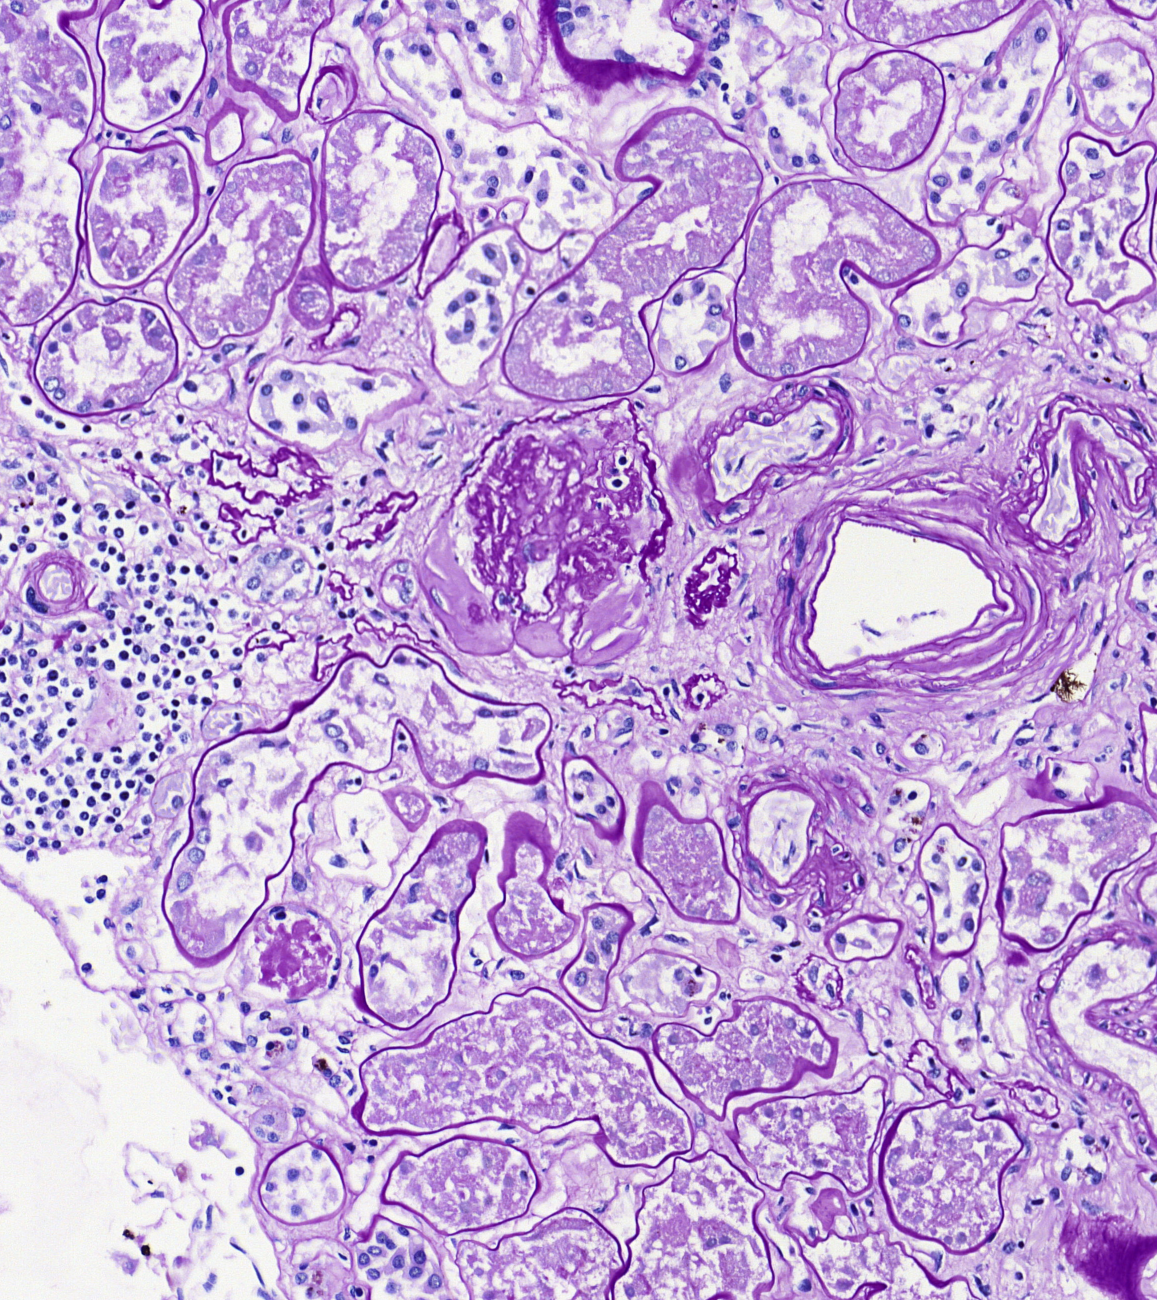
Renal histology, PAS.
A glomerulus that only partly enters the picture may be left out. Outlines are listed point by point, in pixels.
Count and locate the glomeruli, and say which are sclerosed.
One sclerotic glomerulus.
Sclerotic:
- 661,404 528,414 425,504 472,631 606,646 688,538